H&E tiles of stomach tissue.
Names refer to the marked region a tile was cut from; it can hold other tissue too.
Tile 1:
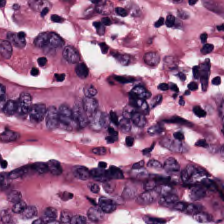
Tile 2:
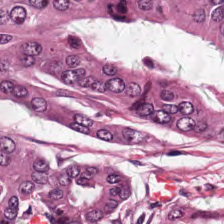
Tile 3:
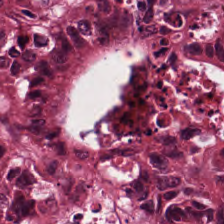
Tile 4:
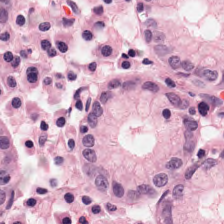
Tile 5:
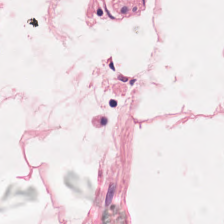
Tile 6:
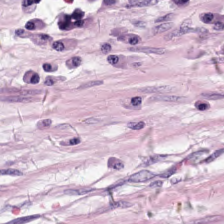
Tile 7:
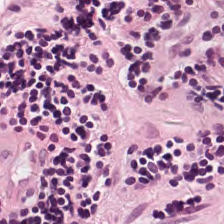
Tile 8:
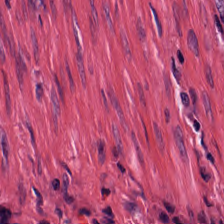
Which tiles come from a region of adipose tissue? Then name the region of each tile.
Tile 5.
Tile 1: tumor epithelium.
Tile 2: tumor epithelium.
Tile 3: tumor epithelium.
Tile 4: normal mucosa.
Tile 5: adipose tissue.
Tile 6: stroma.
Tile 7: lymphocyte aggregate.
Tile 8: muscle.